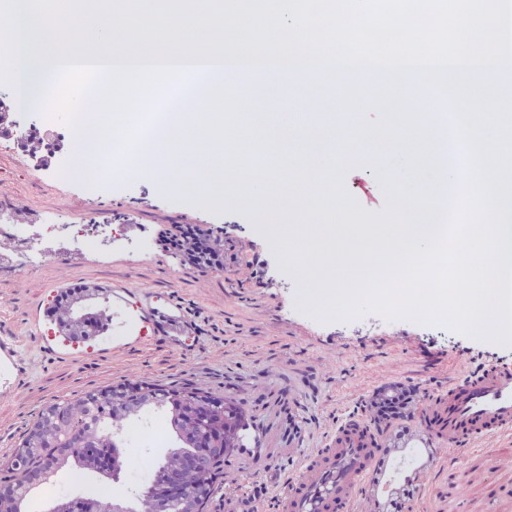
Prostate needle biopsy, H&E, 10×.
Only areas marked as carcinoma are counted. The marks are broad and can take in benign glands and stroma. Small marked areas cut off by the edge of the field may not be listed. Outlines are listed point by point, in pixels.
Adenocarcinoma of the prostate, Gleason pattern 4 in about 20% and pattern 3 in under 5% of the tissue.
There is a cribriform component.
Pattern 4:
(249, 418) (221, 394) (164, 380) (109, 383) (80, 394) (54, 397) (41, 406) (9, 450) (5, 466) (12, 474) (0, 483) (0, 511) (24, 511) (30, 493) (47, 485) (63, 469) (86, 471) (118, 484) (125, 464) (121, 447) (125, 422) (143, 410) (167, 412) (173, 444) (163, 451) (161, 461) (133, 502) (77, 492) (42, 511) (202, 511)
(423, 428) (398, 423) (369, 475) (364, 511) (410, 511) (407, 506) (418, 493) (424, 473) (440, 457)
Pattern 3:
(0, 196) (0, 225) (3, 226) (0, 227) (0, 268) (20, 270) (29, 264) (24, 262) (27, 260) (27, 244) (23, 238) (12, 231) (29, 230) (35, 227) (37, 215) (31, 205) (7, 202)